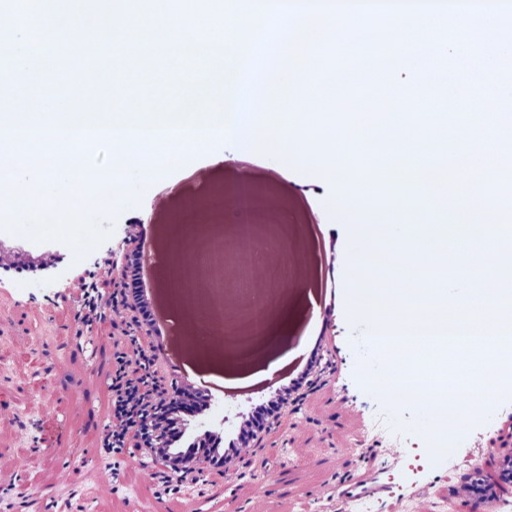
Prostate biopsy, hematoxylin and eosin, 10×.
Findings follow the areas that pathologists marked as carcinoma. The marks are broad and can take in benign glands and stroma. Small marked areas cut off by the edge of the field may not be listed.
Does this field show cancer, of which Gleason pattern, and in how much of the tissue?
Benign prostatic tissue; no carcinoma.